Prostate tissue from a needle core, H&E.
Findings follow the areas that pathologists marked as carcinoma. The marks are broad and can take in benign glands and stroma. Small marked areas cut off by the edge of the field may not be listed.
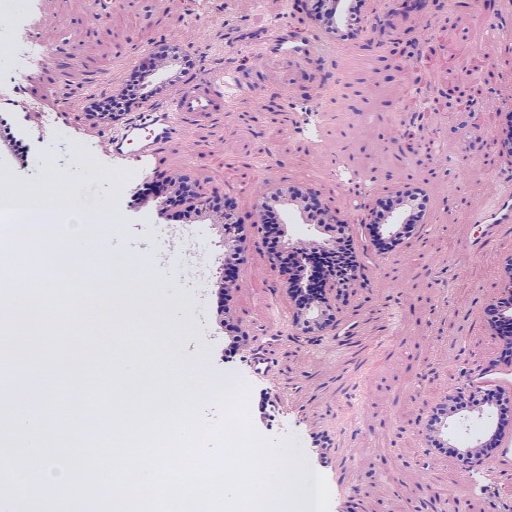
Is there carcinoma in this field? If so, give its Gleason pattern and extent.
Benign prostatic tissue; no carcinoma.